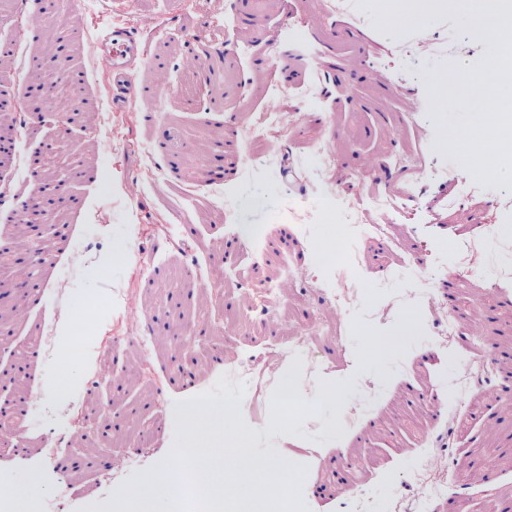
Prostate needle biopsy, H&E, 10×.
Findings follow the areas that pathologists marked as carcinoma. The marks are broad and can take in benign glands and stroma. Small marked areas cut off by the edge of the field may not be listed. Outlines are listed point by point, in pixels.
Benign prostatic tissue; no carcinoma.